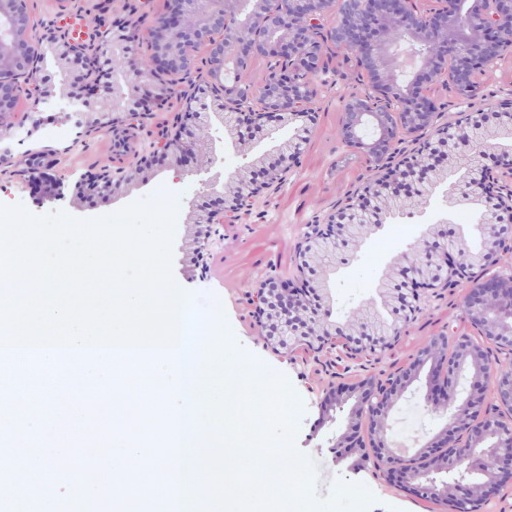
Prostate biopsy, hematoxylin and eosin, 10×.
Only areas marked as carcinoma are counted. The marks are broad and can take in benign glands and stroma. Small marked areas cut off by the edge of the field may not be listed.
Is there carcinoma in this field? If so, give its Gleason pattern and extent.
Yes: prostatic adenocarcinoma, Gleason pattern 3.
Pattern 3 in about 35% of the tissue.